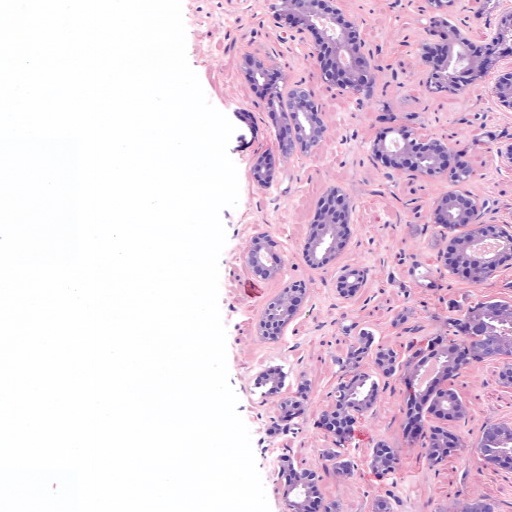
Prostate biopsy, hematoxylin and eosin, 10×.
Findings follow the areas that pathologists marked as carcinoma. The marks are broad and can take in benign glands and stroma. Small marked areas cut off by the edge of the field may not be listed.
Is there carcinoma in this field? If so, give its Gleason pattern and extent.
Yes: adenocarcinoma, Gleason pattern 3.
Pattern 3 in about 45% of the tissue.